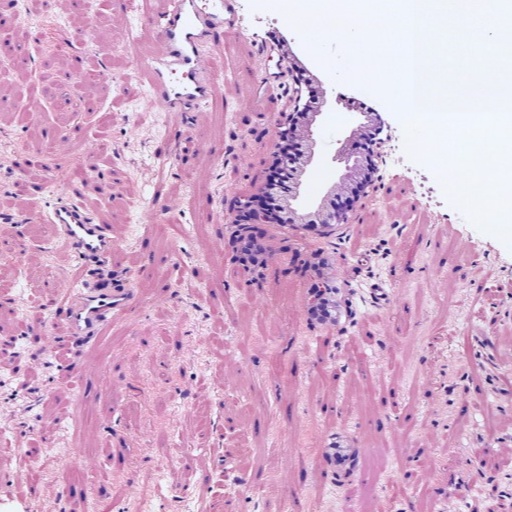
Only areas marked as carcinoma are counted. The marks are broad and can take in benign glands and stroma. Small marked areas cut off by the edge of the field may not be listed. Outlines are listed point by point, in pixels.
Prostate biopsy, hematoxylin and eosin, 10×.
Benign prostatic tissue; no carcinoma.